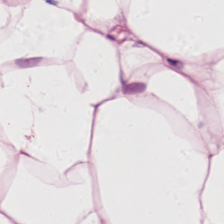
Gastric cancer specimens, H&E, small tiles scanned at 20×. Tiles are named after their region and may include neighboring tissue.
Tissue class: adipose tissue.
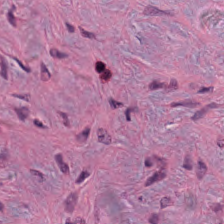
Tissue class: stroma.
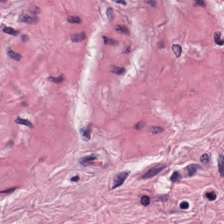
Tissue class: smooth muscle.
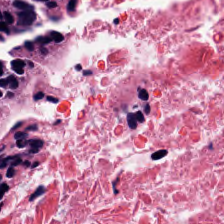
Tissue class: debris.
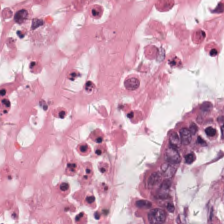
Tissue class: debris.
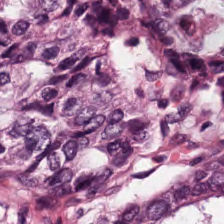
Tissue class: tumor epithelium.